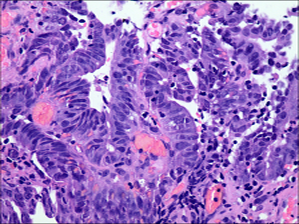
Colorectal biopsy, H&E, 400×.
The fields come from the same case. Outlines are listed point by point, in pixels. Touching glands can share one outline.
Tumor in the picture above:
287,21 249,16 246,5 235,4 209,21 227,26 217,32 230,50 205,27 201,44 186,33 162,39 161,59 143,64 135,28 119,32 82,0 69,0 22,63 48,57 50,68 36,81 0,89 0,136 36,152 56,192 58,223 152,223 162,195 196,158 193,118 168,99 192,98 179,65 197,60 199,107 240,133 260,110 260,87 249,77 272,68 256,39 288,45; excluding 114,41 116,47 111,59 112,74 109,84 111,98 105,109 99,112 88,105 88,86 81,76 99,68 103,64 106,55 104,45 107,42; excluding 75,11 80,14 86,12 90,13 90,22 87,26 87,35 90,40 84,49 74,48 77,42 77,38 70,31 70,29 73,27 74,28 78,27 77,20 72,15 72,13
298,68 289,75 274,123 260,125 241,140 231,172 234,179 251,184 275,179 298,160
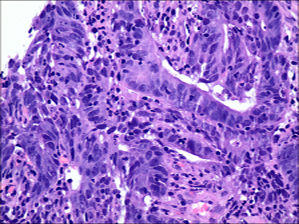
Tumor in the picture above:
0,81 0,157 17,146 25,152 38,192 51,188 62,166 76,169 88,223 187,223 151,204 164,193 163,147 210,159 224,176 265,154 265,132 290,108 273,0 207,4 186,64 176,71 148,33 140,1 118,1 112,23 121,31 121,77 174,107 143,99 107,120 82,60 81,27 60,0 33,19 37,34 26,55 10,60
298,138 293,144 282,147 279,160 281,172 289,180 289,193 298,199
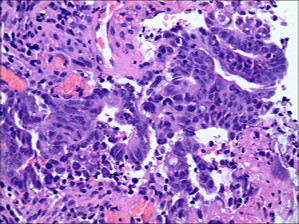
Tumor in the picture above:
283,50 239,30 212,27 189,34 178,23 154,42 157,64 139,82 139,92 123,84 68,100 0,85 0,175 20,188 53,184 83,169 104,176 112,163 141,163 149,134 164,143 176,132 179,139 164,160 169,181 160,207 166,223 183,223 187,198 197,190 185,155 193,157 199,183 209,192 215,191 210,172 220,171 199,154 194,132 221,127 234,141 243,123 254,125 268,110 274,82 287,67
223,160 222,163 230,170 233,177 230,185 231,195 228,199 228,203 233,208 236,208 245,194 247,187 247,175 245,172 239,170 234,162
Impression: colorectal adenocarcinoma.